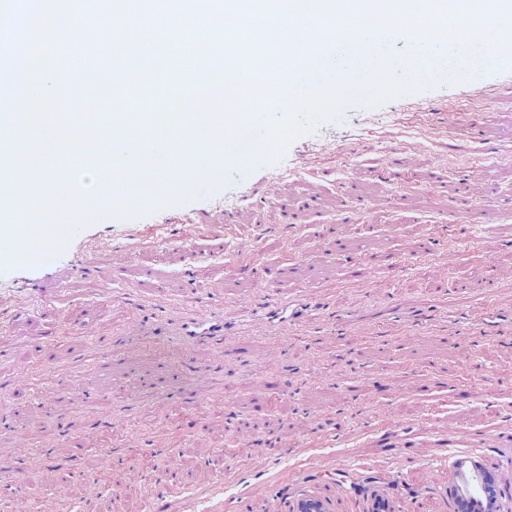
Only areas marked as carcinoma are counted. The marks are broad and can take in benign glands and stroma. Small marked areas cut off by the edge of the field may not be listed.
Prostate needle biopsy, H&E, 10×.
Benign prostatic tissue; no carcinoma.